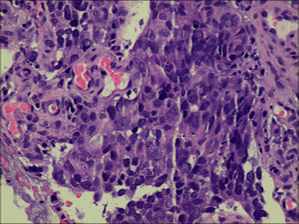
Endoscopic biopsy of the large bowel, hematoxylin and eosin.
Diagnosis: adenocarcinoma.